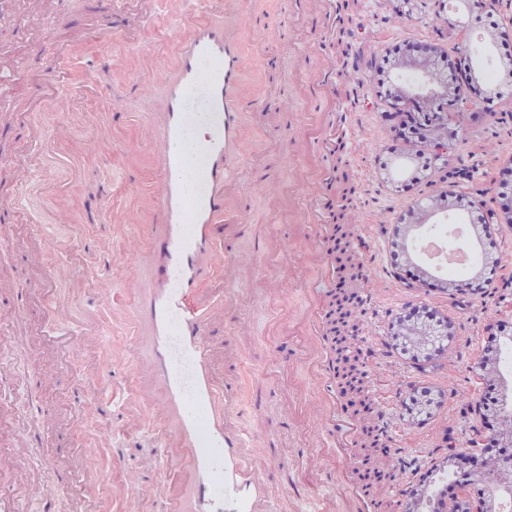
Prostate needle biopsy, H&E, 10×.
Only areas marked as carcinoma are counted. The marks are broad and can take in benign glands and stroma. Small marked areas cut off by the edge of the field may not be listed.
Diagnosis: adenocarcinoma of the prostate
Gleason pattern 3: about 20% of the tissue